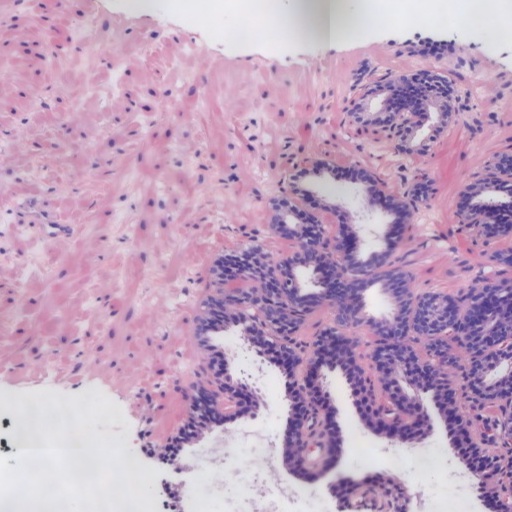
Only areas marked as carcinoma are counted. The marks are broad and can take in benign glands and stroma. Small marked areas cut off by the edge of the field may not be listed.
Prostate tissue from a needle core, H&E.
Benign prostatic tissue; no carcinoma.